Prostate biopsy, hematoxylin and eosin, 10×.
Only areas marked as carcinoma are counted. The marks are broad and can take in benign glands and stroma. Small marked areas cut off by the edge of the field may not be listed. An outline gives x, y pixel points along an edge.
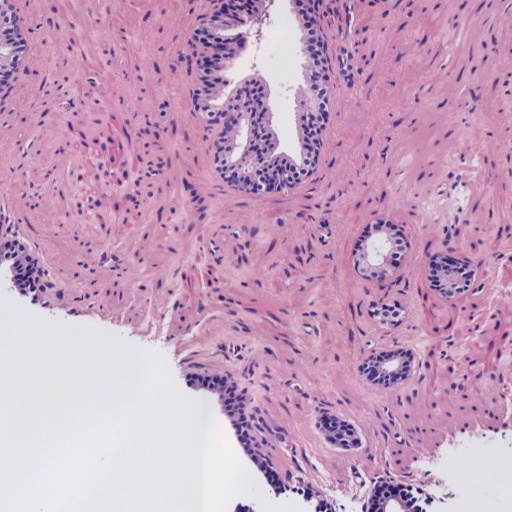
Benign prostatic tissue; no carcinoma.